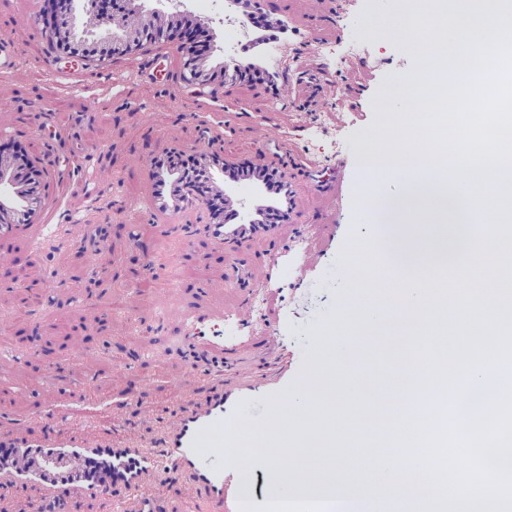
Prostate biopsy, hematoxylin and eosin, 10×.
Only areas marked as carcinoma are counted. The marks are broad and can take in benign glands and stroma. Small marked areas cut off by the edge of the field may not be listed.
No carcinoma. Benign prostate.